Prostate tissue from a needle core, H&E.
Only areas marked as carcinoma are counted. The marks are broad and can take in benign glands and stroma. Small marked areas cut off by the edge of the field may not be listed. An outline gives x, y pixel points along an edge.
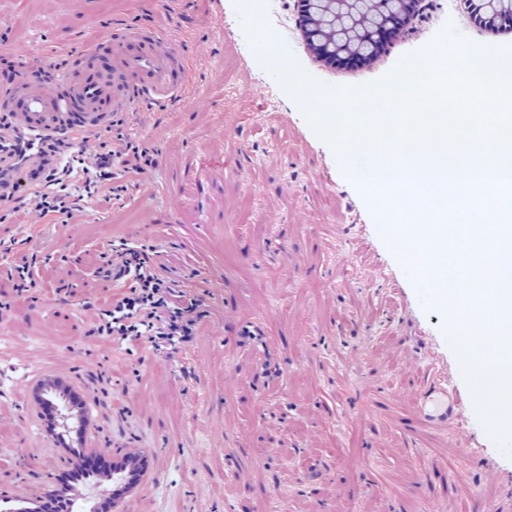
No carcinoma. Benign prostate.